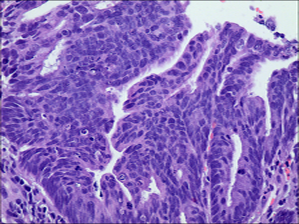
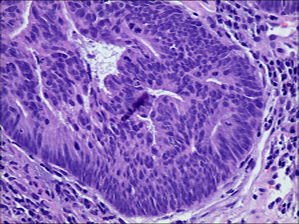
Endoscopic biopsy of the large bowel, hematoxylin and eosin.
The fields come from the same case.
Impression: adenocarcinoma.